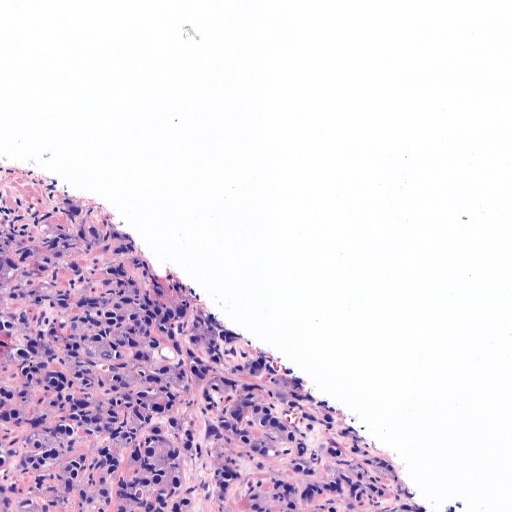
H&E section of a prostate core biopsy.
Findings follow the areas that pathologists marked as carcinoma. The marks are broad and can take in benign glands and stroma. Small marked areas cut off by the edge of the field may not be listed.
Diagnosis: adenocarcinoma
Gleason pattern 5: about 90% of the tissue